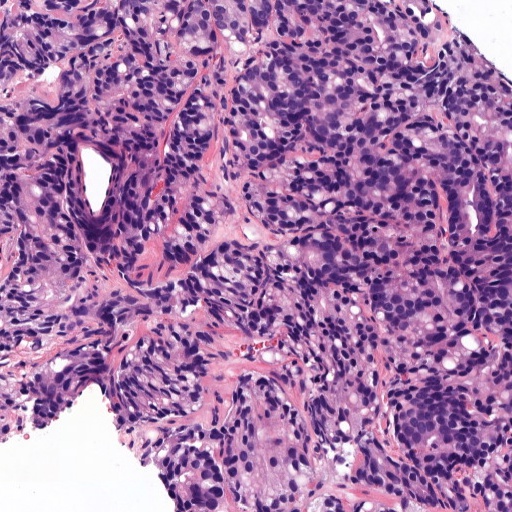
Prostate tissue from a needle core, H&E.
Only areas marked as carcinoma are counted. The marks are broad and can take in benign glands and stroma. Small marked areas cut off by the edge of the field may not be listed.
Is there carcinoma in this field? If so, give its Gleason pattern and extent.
Yes: adenocarcinoma, Gleason pattern 4.
Pattern 4 in about 45% of the tissue.